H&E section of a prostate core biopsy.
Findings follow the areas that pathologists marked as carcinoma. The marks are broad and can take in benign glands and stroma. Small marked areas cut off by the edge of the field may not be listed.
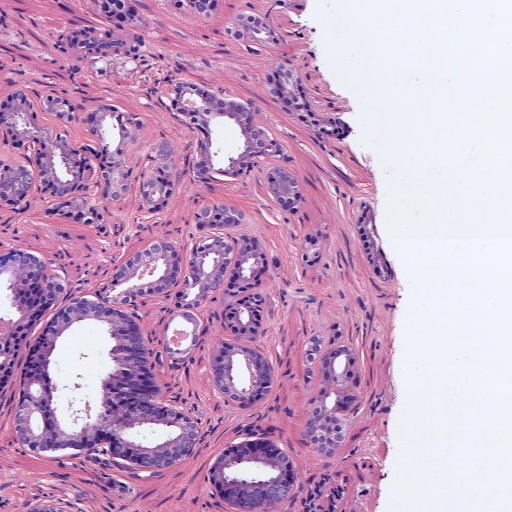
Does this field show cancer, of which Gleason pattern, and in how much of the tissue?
Yes: adenocarcinoma of the prostate, Gleason pattern 3.
Pattern 3 in about 35% of the tissue.